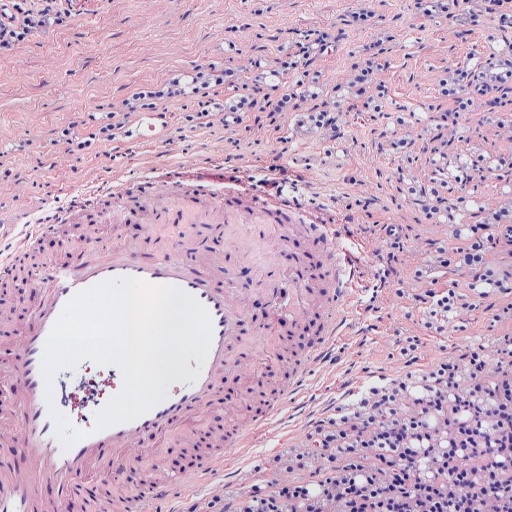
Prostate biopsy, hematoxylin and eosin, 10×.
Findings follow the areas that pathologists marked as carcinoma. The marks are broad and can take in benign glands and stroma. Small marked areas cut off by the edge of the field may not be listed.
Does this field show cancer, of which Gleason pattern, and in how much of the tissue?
Yes: prostatic adenocarcinoma, Gleason patterns 5 and 4.
Pattern 5 in about 30% and pattern 4 in about 20% of the tissue.